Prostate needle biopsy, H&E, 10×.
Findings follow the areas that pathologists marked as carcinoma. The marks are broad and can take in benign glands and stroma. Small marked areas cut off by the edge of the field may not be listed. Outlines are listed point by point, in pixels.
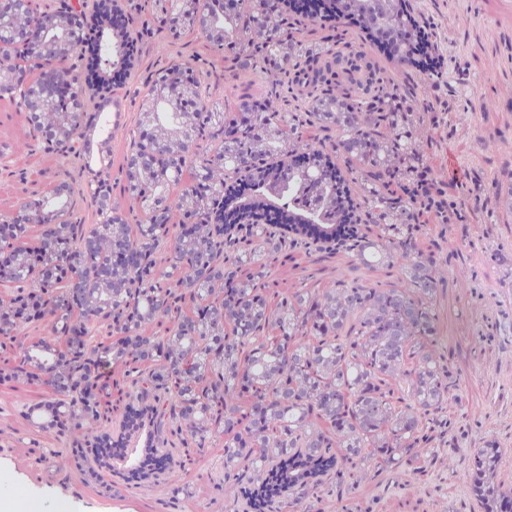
Diagnosis: adenocarcinoma of the prostate
Gleason pattern 4: about 70% of the tissue
No cribriform glands.
Pattern 4:
0,0 0,451 26,436 56,443 91,494 116,503 90,445 116,434 131,399 148,411 162,397 183,476 160,506 193,511 196,460 220,442 210,478 225,491 257,485 297,449 338,449 336,476 272,511 376,511 356,493 430,420 465,406 441,335 449,277 421,235 447,186 397,74 382,68 328,131 338,181 364,207 350,237 311,245 256,214 215,233 209,209 238,176 308,145 327,111 368,93 362,64 390,57 262,0 118,0 139,32 139,67 124,93 98,97 83,77 96,0